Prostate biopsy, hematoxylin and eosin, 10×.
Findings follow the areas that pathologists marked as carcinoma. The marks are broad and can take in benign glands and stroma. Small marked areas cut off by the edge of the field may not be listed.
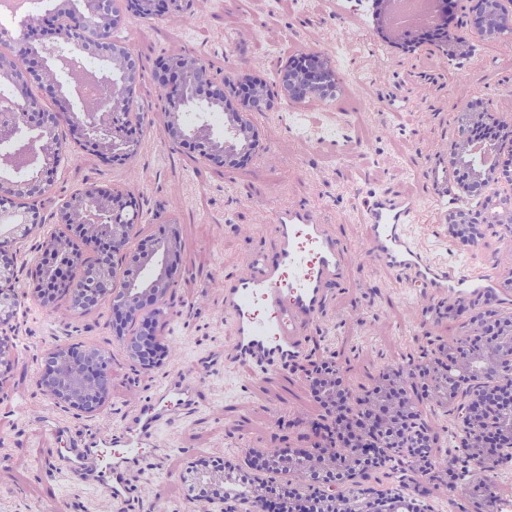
Diagnosis: adenocarcinoma
Gleason pattern 3: nearly all of the tissue